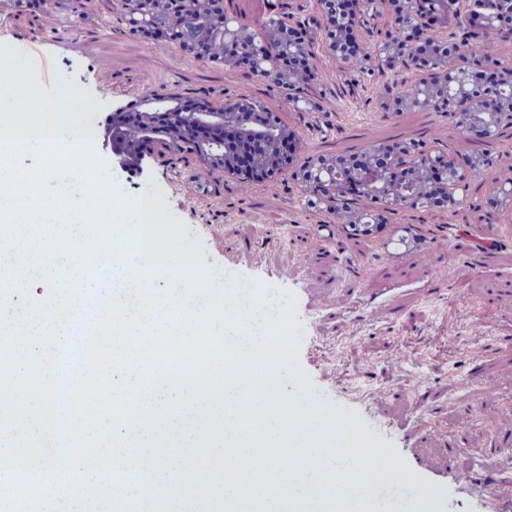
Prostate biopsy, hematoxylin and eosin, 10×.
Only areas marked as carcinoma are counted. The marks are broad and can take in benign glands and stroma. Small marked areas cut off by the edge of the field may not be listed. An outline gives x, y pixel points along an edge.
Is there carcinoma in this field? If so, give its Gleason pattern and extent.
Yes: adenocarcinoma, Gleason pattern 4.
Pattern 4 in about 50% of the tissue.
There is a cribriform component.
Pattern 4:
(104, 0) (213, 75) (300, 109) (317, 140) (305, 198) (320, 217) (302, 208) (331, 230) (420, 259) (469, 221) (511, 223) (511, 0)
(108, 116) (108, 137) (121, 150) (147, 158) (221, 164) (228, 169) (220, 172) (244, 184) (244, 179) (253, 183) (280, 179) (302, 152) (297, 133) (272, 108) (254, 101) (222, 102) (181, 86) (134, 92)